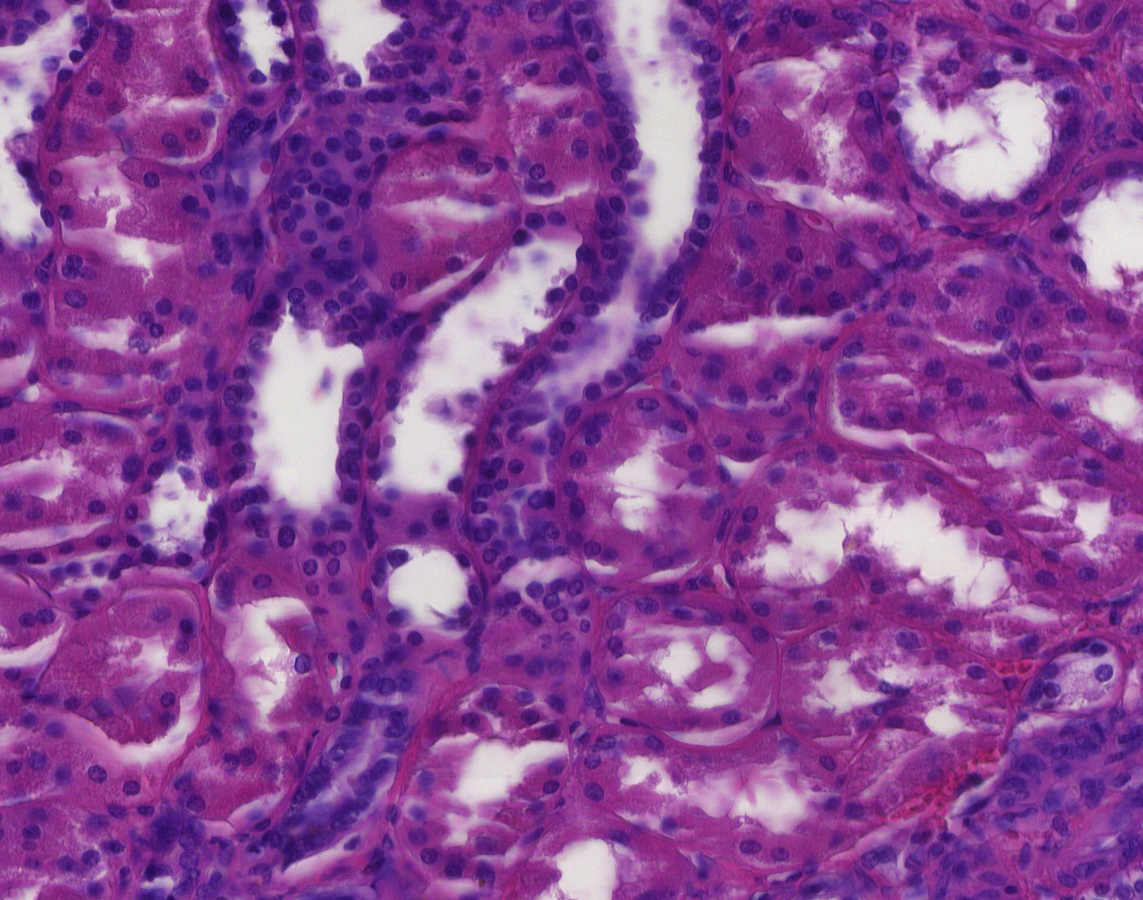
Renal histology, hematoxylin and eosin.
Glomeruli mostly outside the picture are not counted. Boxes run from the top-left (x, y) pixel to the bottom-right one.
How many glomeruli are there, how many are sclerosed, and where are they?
No glomeruli in this field.